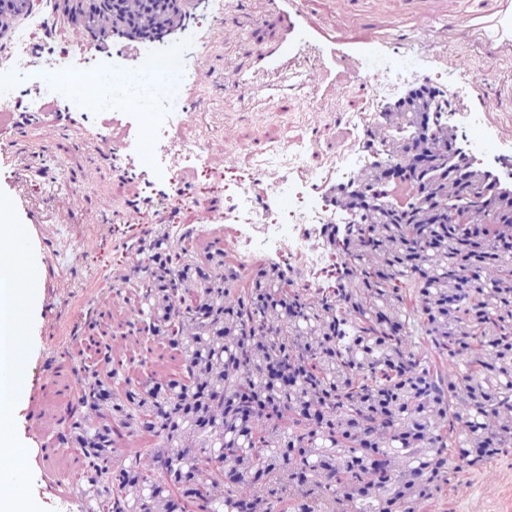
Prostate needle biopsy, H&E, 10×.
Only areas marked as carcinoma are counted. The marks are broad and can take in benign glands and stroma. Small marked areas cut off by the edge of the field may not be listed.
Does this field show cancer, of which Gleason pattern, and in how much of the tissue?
Yes: adenocarcinoma, Gleason pattern 4.
Pattern 4 in about 5% of the tissue.
Cribriform pattern: absent.